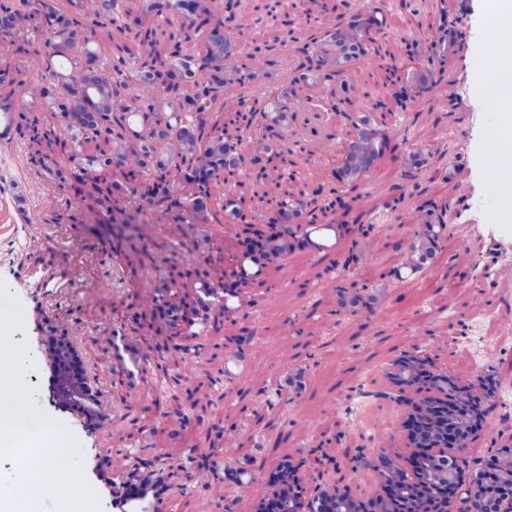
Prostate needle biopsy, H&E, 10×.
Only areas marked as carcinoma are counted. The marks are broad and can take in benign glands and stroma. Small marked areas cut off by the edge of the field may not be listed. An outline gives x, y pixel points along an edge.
Diagnosis: adenocarcinoma of the prostate
Gleason pattern 4: nearly all of the tissue
Pattern 4:
0,0 0,258 124,506 511,511 511,239 475,213 414,0